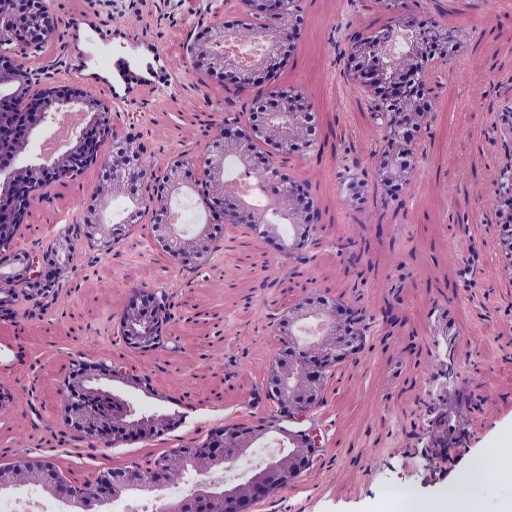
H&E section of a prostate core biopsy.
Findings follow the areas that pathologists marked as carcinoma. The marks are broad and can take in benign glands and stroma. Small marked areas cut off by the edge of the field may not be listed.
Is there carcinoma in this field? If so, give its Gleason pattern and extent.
Yes: adenocarcinoma of the prostate, Gleason patterns 3 and 4.
Pattern 3 in about 45% and pattern 4 in about 15% of the tissue.